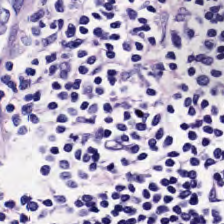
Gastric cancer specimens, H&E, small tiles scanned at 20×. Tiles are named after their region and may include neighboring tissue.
Tissue class: lymphocyte aggregate.
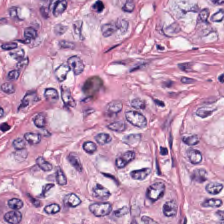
Tissue class: tumor epithelium.
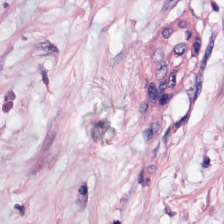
Tissue class: stroma.
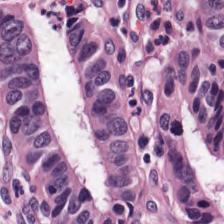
Tissue class: tumor epithelium.
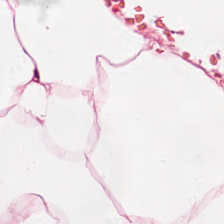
Tissue class: adipose tissue.
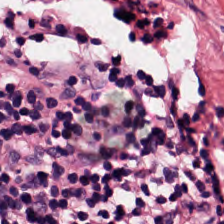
Tissue class: lymphocyte aggregate.